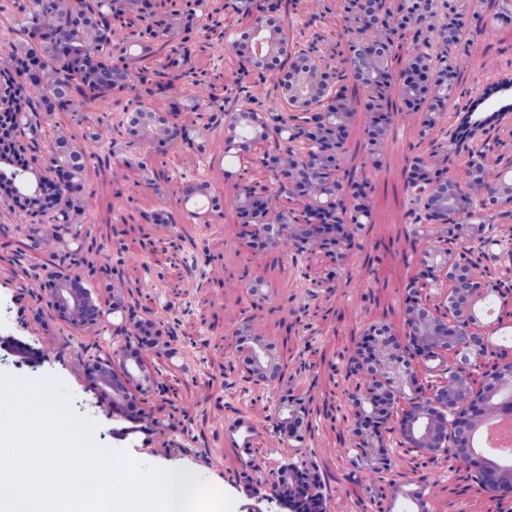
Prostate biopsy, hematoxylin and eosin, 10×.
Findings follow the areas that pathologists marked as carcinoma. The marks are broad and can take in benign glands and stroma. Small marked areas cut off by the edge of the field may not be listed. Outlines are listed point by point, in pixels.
Adenocarcinoma of the prostate, Gleason pattern 4 in nearly all of the tissue.
Pattern 4:
0,0 0,361 61,369 82,414 174,464 511,511 511,0